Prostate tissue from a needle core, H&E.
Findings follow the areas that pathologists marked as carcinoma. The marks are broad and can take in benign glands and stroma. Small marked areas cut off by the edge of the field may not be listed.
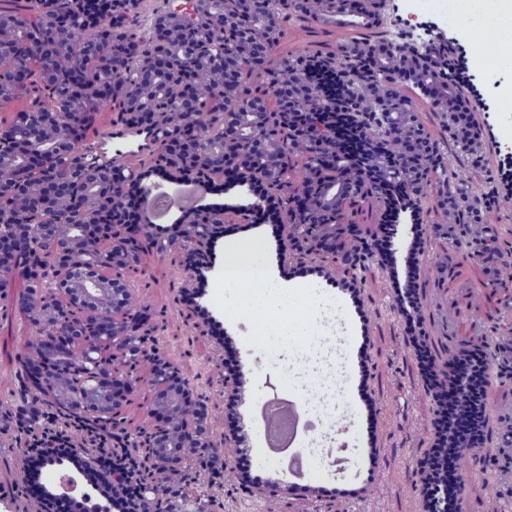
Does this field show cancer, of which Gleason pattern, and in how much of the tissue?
Yes: adenocarcinoma of the prostate, Gleason pattern 4.
Pattern 4 in about 45% of the tissue.